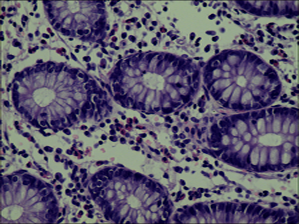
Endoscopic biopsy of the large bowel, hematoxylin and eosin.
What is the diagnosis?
Bland colorectal crypts without dysplasia.